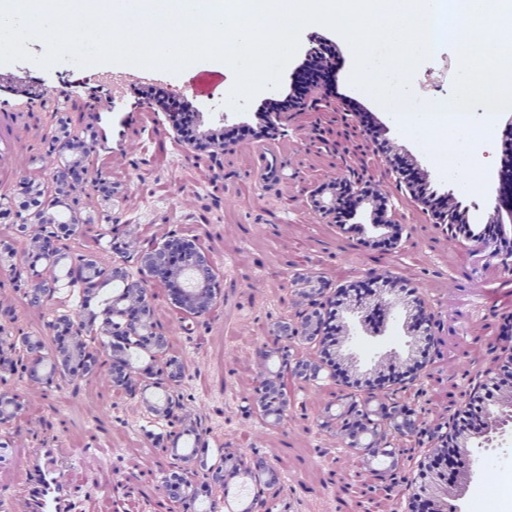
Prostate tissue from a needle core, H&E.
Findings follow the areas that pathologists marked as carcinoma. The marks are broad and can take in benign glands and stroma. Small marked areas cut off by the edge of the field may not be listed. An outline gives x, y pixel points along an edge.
Diagnosis: adenocarcinoma
Gleason pattern 4: about 15% of the tissue
No cribriform glands.
Pattern 4:
68,192 45,208 37,228 23,241 18,236 0,237 0,470 17,469 25,459 16,424 35,406 17,382 56,387 71,382 96,397 127,406 125,410 144,384 186,386 192,381 163,304 134,274 92,252 87,243 88,221